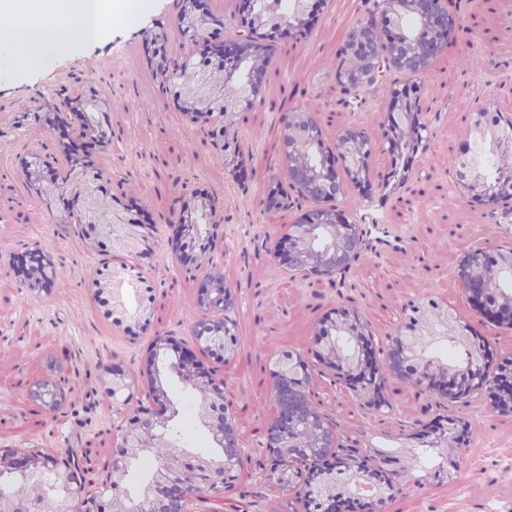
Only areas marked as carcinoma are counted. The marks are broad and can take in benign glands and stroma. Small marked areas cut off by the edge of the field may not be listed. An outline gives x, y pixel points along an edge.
Prostate tissue from a needle core, H&E.
Adenocarcinoma of the prostate, Gleason pattern 3 in about 85% of the tissue.
Pattern 3:
25,94 17,246 0,241 0,511 254,511 252,481 302,511 400,511 471,474 476,422 511,432 511,120 490,94 459,138 452,194 499,235 461,260 461,298 434,268 378,343 352,317 373,235 420,191 456,0 161,1 141,28 144,80 180,135 228,148 229,168 156,208 120,181 108,97 93,111 68,80